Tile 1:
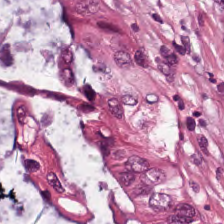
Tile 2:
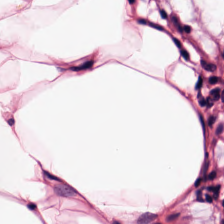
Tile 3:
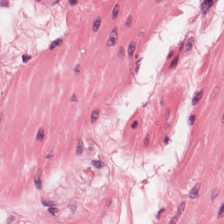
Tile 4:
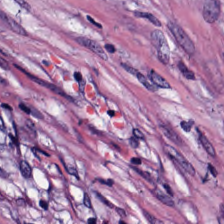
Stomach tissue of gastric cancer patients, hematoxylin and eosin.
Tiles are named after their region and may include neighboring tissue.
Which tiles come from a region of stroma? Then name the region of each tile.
Tile 4.
Tile 1: tumor epithelium.
Tile 2: adipose tissue.
Tile 3: muscle.
Tile 4: stroma.